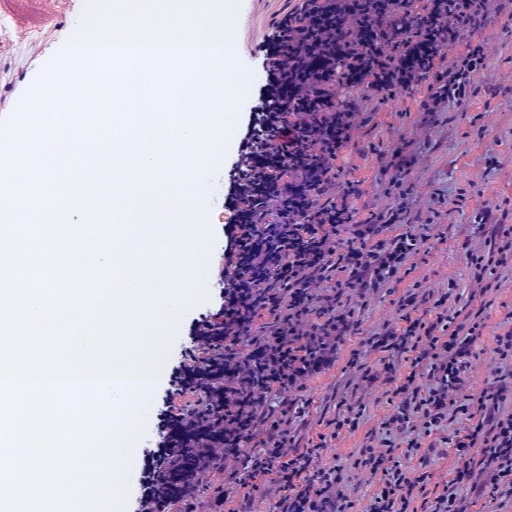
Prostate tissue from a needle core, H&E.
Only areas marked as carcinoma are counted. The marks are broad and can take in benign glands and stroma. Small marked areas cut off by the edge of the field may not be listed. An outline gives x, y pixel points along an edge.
Diagnosis: adenocarcinoma of the prostate
Gleason pattern 5: under 5% of the tissue
Pattern 5:
287,511 470,510 462,496 428,481 371,480 334,489